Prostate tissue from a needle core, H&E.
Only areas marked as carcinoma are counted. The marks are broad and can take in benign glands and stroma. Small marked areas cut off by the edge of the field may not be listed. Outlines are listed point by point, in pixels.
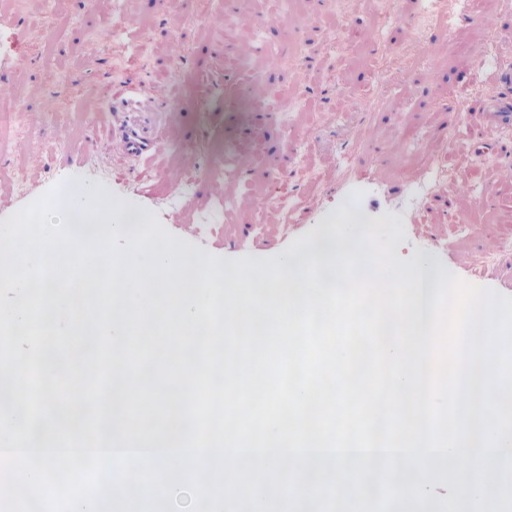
No carcinoma. Benign prostate.